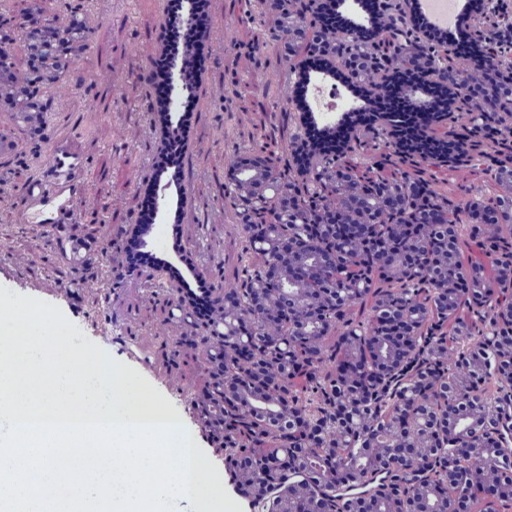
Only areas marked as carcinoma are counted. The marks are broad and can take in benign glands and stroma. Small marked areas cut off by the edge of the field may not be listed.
Prostate tissue from a needle core, H&E.
Diagnosis: prostatic adenocarcinoma
Gleason pattern 4: about 40% of the tissue
No cribriform glands.